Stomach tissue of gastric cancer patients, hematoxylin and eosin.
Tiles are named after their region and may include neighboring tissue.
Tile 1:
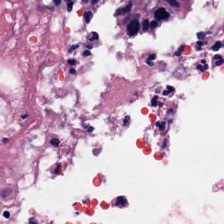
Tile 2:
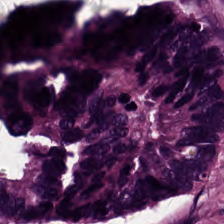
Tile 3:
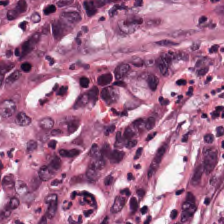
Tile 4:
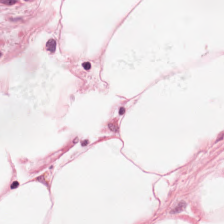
Tile 1: debris.
Tile 2: tumor epithelium.
Tile 3: tumor epithelium.
Tile 4: adipose tissue.